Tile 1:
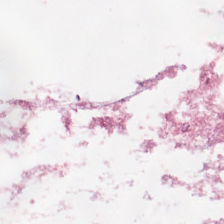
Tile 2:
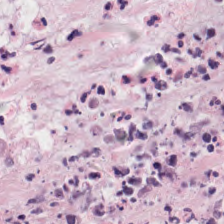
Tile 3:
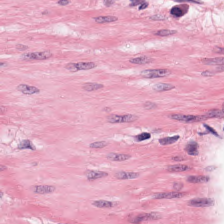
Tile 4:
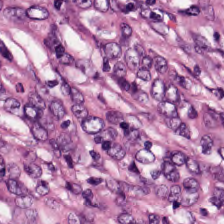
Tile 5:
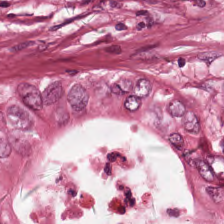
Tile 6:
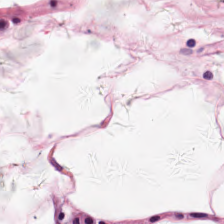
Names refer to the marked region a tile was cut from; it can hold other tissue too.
Tiles from H&E slides of gastric cancer.
Tile 1: mucus.
Tile 2: debris.
Tile 3: muscle.
Tile 4: tumor epithelium.
Tile 5: tumor epithelium.
Tile 6: adipose tissue.